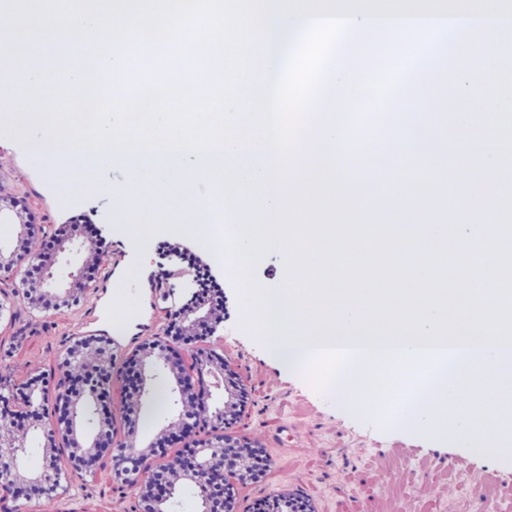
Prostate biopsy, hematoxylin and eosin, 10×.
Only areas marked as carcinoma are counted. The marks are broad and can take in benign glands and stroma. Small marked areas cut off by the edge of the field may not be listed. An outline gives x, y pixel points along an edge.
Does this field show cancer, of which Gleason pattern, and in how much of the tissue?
Yes: adenocarcinoma, Gleason patterns 3 and 4.
Pattern 3 in about 60% and pattern 4 in under 5% of the tissue.
Pattern 3:
(0, 188) (0, 214) (15, 218) (13, 244) (0, 245) (0, 511) (166, 511) (179, 484) (196, 488) (199, 511) (236, 511) (274, 467) (244, 436) (257, 400) (231, 359) (191, 362) (158, 336) (121, 352) (96, 338) (50, 372) (18, 376) (52, 325) (84, 309) (109, 261) (106, 240) (79, 220) (59, 220) (38, 240) (29, 208)
Pattern 4:
(321, 506) (310, 492) (295, 489) (285, 492) (268, 492) (257, 500) (255, 499) (242, 511) (321, 511)